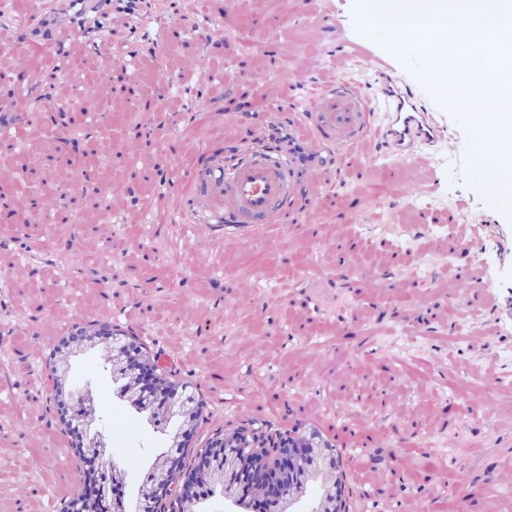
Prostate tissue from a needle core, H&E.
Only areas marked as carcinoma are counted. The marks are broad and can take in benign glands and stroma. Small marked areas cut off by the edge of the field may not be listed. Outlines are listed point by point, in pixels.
No carcinoma. Benign prostate.